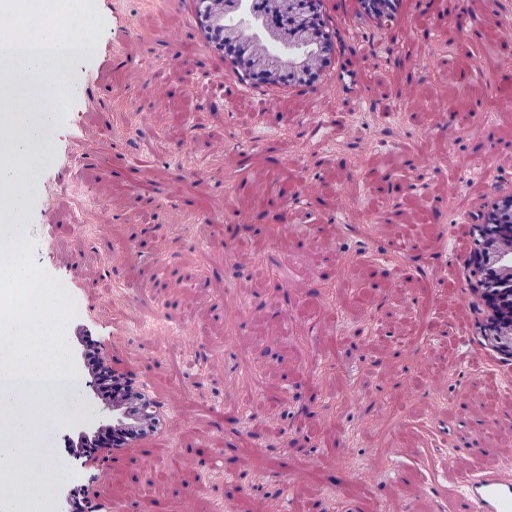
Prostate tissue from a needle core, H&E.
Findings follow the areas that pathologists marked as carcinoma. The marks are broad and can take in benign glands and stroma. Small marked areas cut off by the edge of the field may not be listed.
No carcinoma. Benign prostate.